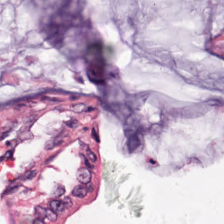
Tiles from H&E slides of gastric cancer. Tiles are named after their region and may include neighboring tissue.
Mucus.
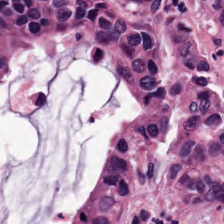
Tumor epithelium.
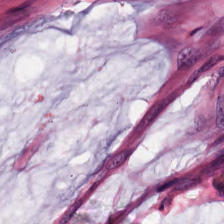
Mucus.
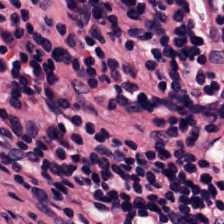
Lymphocyte aggregate.
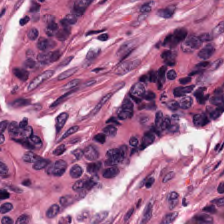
Tumor epithelium.
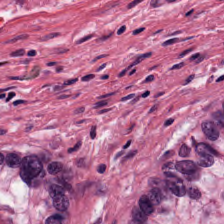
Stroma.
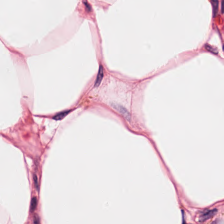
Adipose tissue.
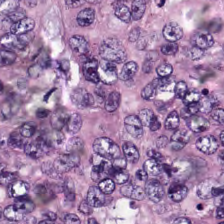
Tumor epithelium.